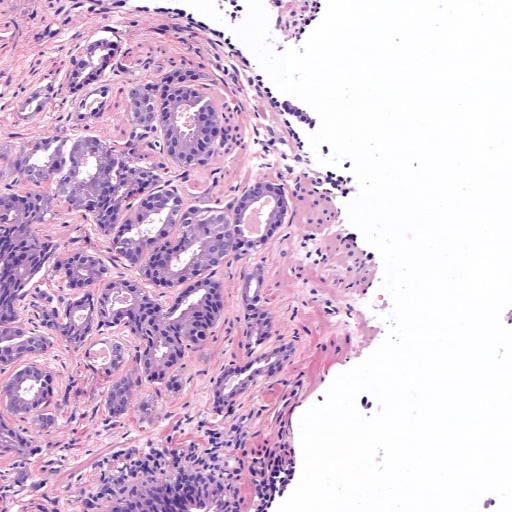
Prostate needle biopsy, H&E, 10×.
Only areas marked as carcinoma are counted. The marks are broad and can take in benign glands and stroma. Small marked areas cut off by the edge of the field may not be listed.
Prostatic adenocarcinoma, Gleason pattern 4 in about 15% and pattern 3 in about 10% of the tissue.
No cribriform glands.